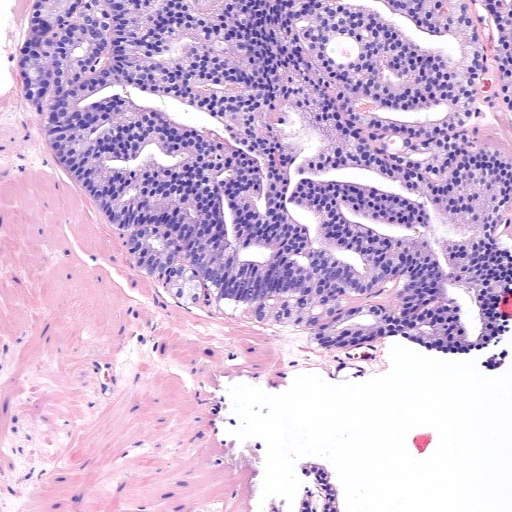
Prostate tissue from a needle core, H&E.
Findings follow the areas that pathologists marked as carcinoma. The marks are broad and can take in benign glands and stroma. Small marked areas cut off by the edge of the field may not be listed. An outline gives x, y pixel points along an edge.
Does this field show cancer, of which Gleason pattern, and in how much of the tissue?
Yes: adenocarcinoma, Gleason pattern 4.
Pattern 4 in about 65% of the tissue.
There is a cribriform component.
Pattern 4:
31,1 29,105 162,305 330,351 506,332 511,167 477,129 511,79 511,0